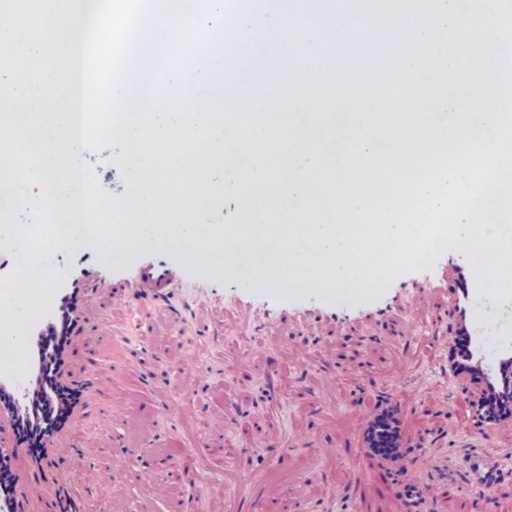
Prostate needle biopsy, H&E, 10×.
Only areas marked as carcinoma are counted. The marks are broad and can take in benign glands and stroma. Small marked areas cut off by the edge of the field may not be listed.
Benign prostatic tissue; no carcinoma.